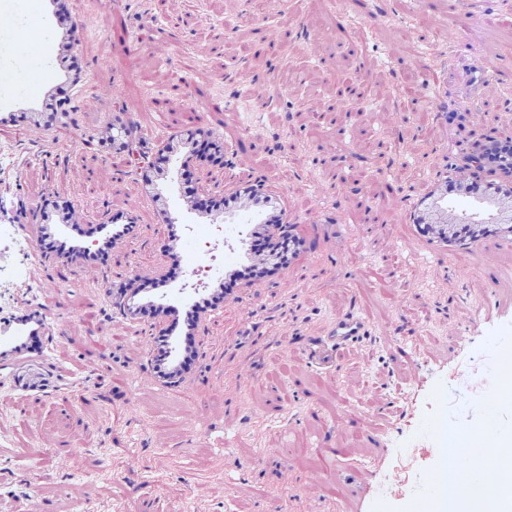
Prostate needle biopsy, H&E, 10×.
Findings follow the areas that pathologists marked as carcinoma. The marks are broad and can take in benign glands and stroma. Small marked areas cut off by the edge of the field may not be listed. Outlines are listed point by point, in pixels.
No carcinoma. Benign prostate.